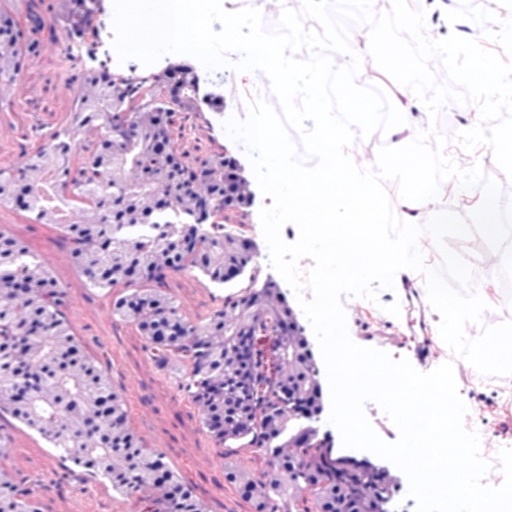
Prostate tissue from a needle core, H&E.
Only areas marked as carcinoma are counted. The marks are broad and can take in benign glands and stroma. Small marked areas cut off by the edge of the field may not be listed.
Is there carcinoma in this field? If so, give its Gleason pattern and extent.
Yes: prostatic adenocarcinoma, Gleason pattern 4.
Pattern 4 in about 20% of the tissue.
No cribriform glands.